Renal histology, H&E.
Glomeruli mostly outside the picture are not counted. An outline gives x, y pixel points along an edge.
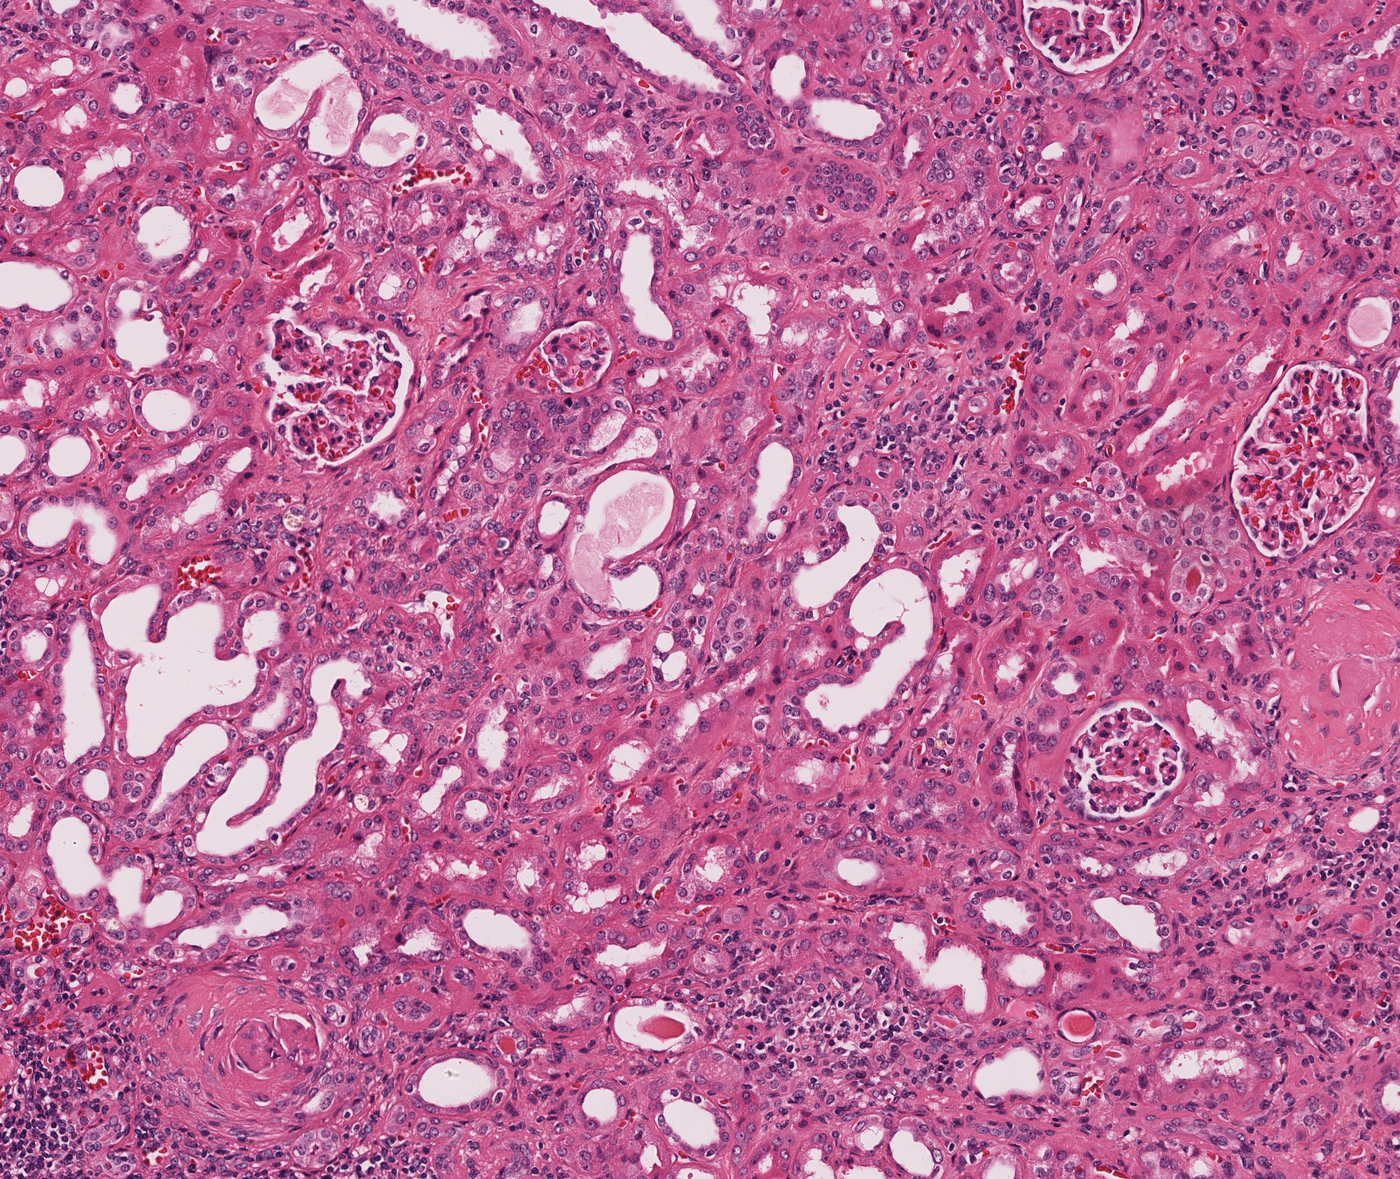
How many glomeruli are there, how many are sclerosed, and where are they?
6 glomeruli: 4 normal and 2 sclerosed.
Normal:
- 255,322 235,375 257,423 291,467 346,476 387,442 417,393 421,339 370,319
- 1010,26 1036,72 1091,84 1141,67 1158,13 1154,0 1012,0 (cut by the edge)
- 1141,693 1088,712 1054,757 1066,811 1117,830 1170,816 1195,765 1181,715
- 1350,349 1297,356 1257,394 1226,439 1223,493 1237,543 1287,568 1337,544 1374,503 1384,448 1381,394
Sclerosed:
- 161,1005 164,1033 196,1109 221,1125 278,1126 323,1101 334,1078 337,1047 316,999 260,981 216,978 181,985
- 1361,581 1310,604 1281,654 1270,702 1291,755 1341,769 1399,711 1399,617 (cut by the edge)